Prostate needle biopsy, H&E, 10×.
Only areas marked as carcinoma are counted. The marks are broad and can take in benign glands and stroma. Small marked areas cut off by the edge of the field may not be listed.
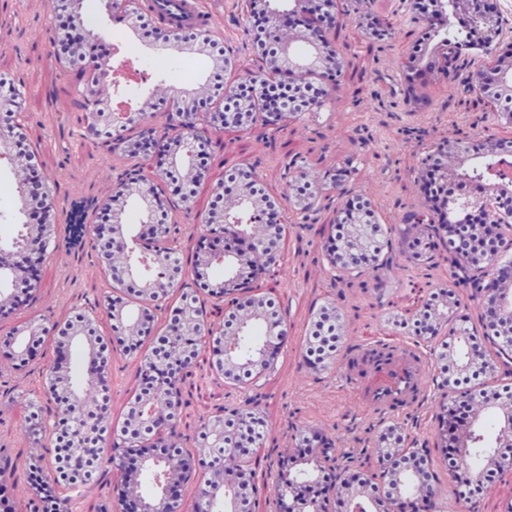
Prostatic adenocarcinoma, Gleason pattern 3 in about 70% of the tissue.